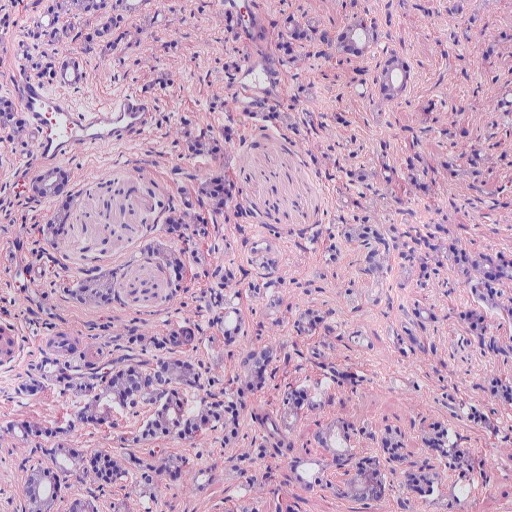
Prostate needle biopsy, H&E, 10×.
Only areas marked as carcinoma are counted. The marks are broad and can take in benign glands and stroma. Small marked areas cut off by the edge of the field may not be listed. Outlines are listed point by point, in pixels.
Diagnosis: adenocarcinoma of the prostate
Gleason pattern 5: about 90% of the tissue
Pattern 5:
(0, 0) (0, 326) (82, 310) (48, 222) (90, 178) (161, 182) (145, 241) (184, 264) (178, 300) (255, 235) (244, 145) (334, 181) (316, 236) (265, 254) (281, 269) (0, 385) (0, 511) (511, 511) (511, 204) (434, 199) (511, 149) (511, 0)